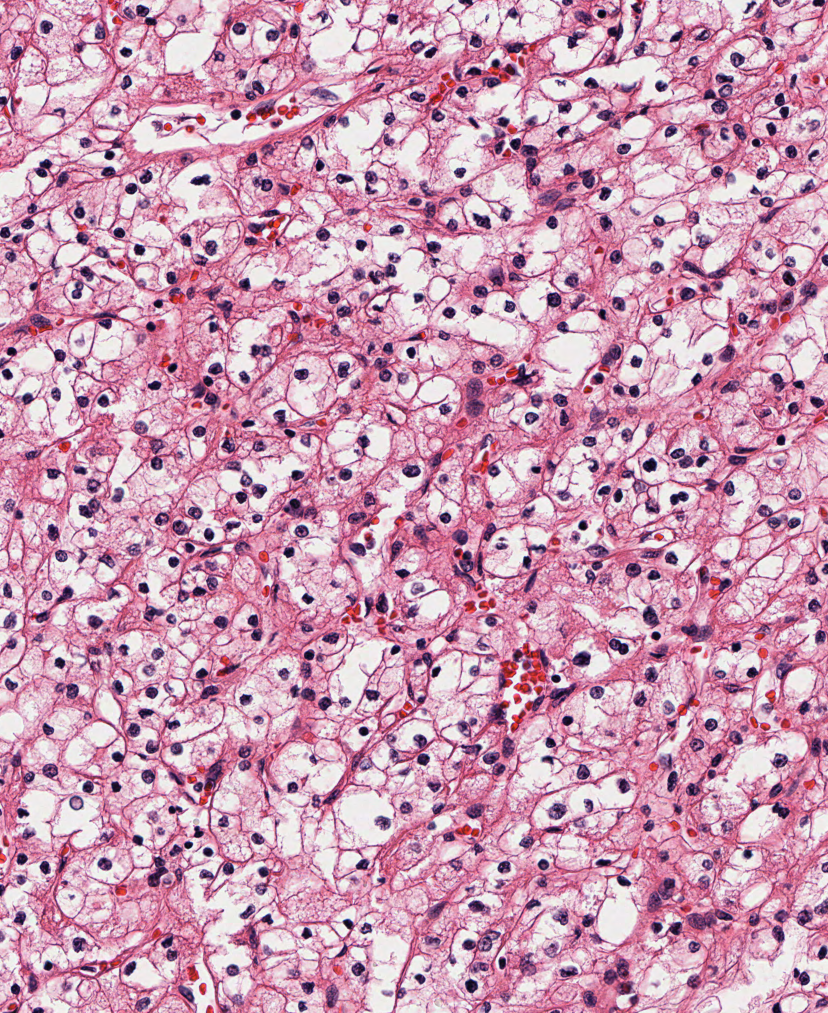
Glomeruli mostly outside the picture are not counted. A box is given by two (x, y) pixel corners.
Kidney section, hematoxylin and eosin.
No glomeruli in this field.